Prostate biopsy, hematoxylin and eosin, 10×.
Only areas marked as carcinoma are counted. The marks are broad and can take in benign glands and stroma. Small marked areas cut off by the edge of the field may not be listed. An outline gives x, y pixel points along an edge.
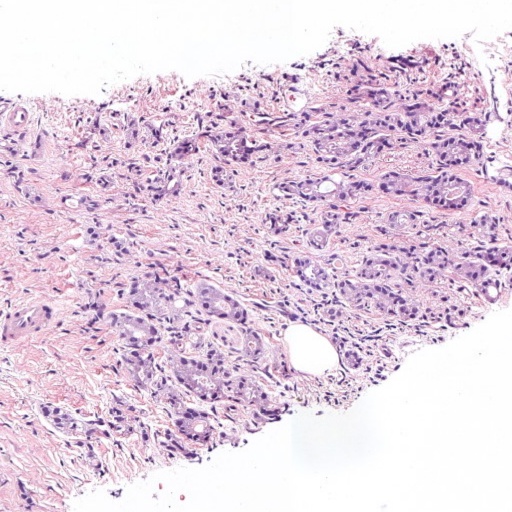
Prostatic adenocarcinoma, Gleason pattern 3 in about 10% of the tissue.
Pattern 3:
144,281 132,288 130,298 112,300 98,308 95,321 104,337 118,346 121,378 141,401 159,407 168,431 176,439 200,442 201,447 215,440 220,428 212,416 213,408 221,402 230,402 253,414 271,416 285,412 285,406 262,380 232,375 210,360 183,352 190,330 198,321 218,315 244,332 244,355 250,363 265,359 266,348 259,329 249,324 248,309 230,289 208,277 193,281 186,291 175,292 155,281